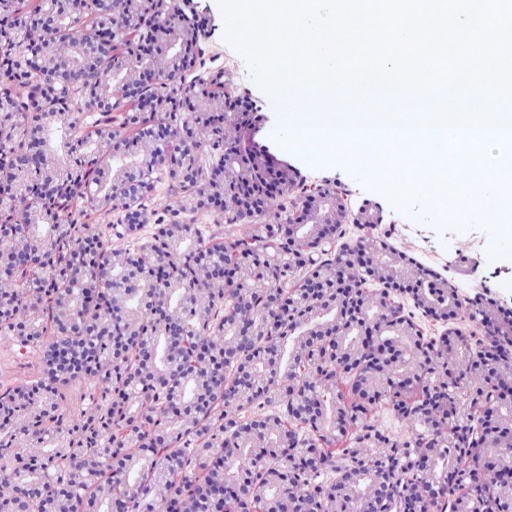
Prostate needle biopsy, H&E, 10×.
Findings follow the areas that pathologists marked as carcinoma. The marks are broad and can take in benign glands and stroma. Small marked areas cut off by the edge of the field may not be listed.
Adenocarcinoma of the prostate, Gleason pattern 4 in nearly all of the tissue.